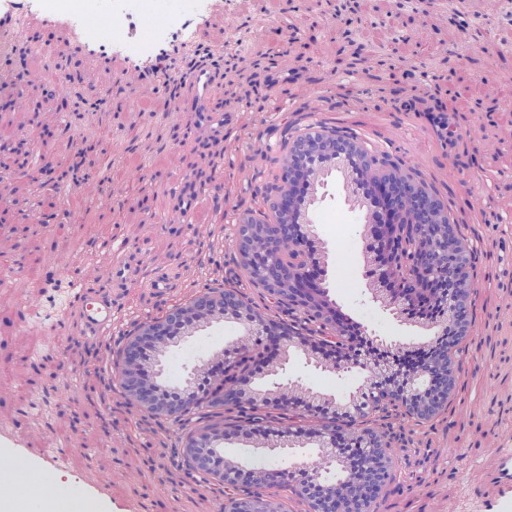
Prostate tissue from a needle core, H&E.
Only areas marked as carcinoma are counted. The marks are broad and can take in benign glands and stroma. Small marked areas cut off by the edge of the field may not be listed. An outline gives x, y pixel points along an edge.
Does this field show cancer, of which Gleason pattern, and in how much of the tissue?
Benign prostatic tissue; no carcinoma.